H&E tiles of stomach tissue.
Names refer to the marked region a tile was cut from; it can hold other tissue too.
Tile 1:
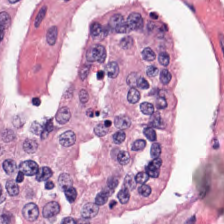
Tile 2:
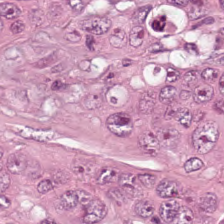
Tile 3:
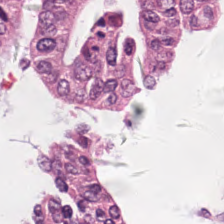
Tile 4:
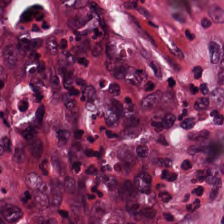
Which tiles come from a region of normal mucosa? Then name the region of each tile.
None of them.
Tile 1: tumor epithelium.
Tile 2: tumor epithelium.
Tile 3: tumor epithelium.
Tile 4: tumor epithelium.